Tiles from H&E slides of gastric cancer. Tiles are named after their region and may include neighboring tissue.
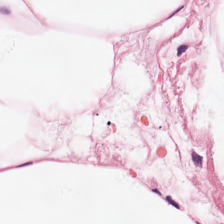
Tissue class: adipose tissue.
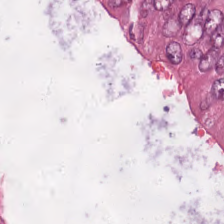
Tissue class: mucus.